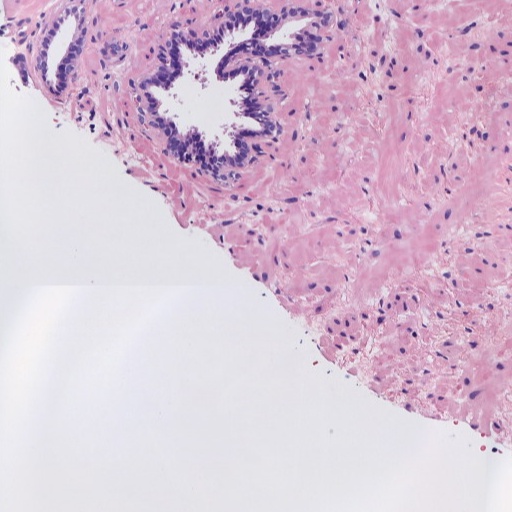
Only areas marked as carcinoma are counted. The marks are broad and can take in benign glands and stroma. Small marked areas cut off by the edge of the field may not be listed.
Prostate needle biopsy, H&E, 10×.
No carcinoma. Benign prostate.